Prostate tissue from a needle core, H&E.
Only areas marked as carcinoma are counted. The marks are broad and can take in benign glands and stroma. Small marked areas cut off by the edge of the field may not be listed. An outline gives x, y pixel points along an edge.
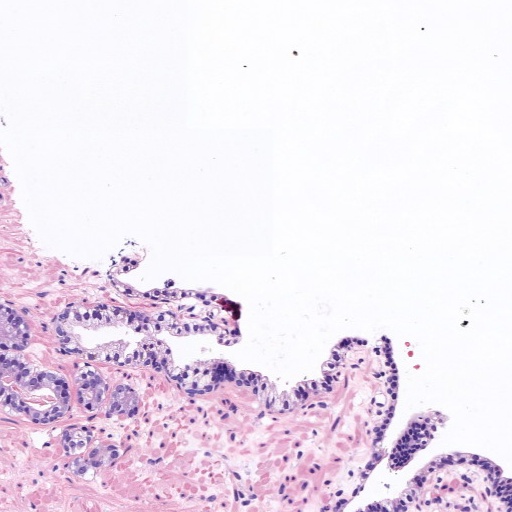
Adenocarcinoma, Gleason pattern 3 in about 20% of the tissue.
Pattern 3:
0,269 0,435 72,479 106,478 127,457 121,424 141,412 138,384 95,362 42,359 34,312